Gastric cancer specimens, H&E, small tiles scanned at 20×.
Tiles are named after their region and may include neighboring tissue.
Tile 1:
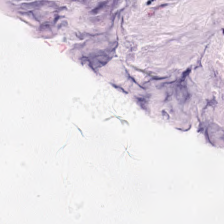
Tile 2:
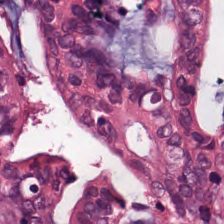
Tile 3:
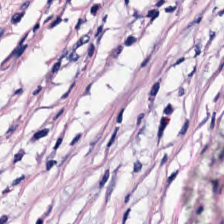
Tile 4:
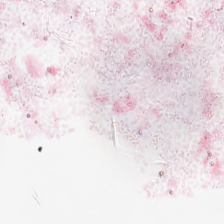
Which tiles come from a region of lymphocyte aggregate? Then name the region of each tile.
None of them.
Tile 1: mucus.
Tile 2: tumor epithelium.
Tile 3: stroma.
Tile 4: mucus.